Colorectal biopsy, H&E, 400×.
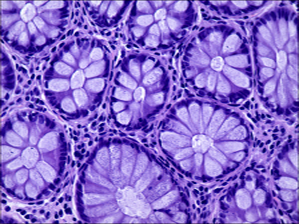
Findings: benign colorectal glands without dysplasia.